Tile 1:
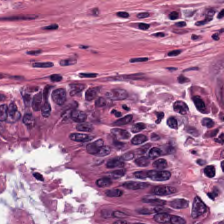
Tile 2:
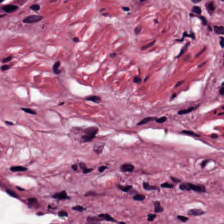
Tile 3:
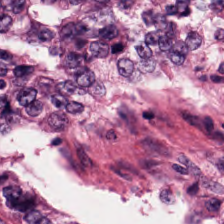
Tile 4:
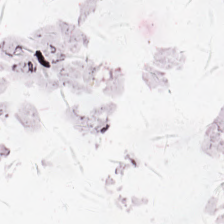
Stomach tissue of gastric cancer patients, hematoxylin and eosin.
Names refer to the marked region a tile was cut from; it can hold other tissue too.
Tile 1: tumor epithelium.
Tile 2: stroma.
Tile 3: tumor epithelium.
Tile 4: mucin.